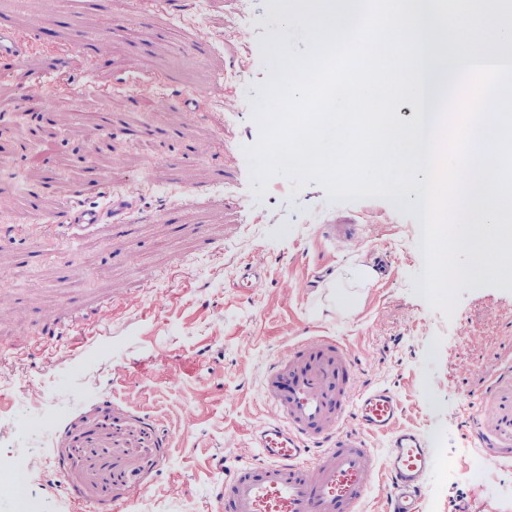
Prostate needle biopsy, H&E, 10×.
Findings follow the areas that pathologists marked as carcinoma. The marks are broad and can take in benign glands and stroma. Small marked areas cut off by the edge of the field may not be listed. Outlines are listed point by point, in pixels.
Benign prostatic tissue; no carcinoma.